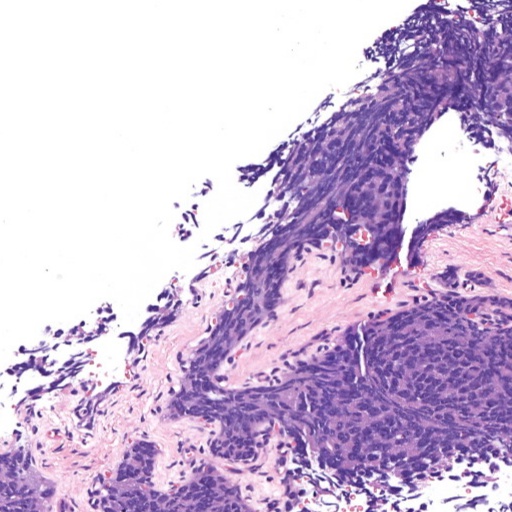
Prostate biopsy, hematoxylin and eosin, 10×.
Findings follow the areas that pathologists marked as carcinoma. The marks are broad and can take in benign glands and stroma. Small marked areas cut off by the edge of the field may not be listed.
Adenocarcinoma of the prostate, Gleason pattern 5 in about 50% of the tissue.